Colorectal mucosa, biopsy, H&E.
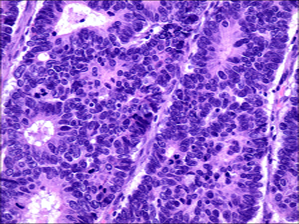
This is adenocarcinoma.